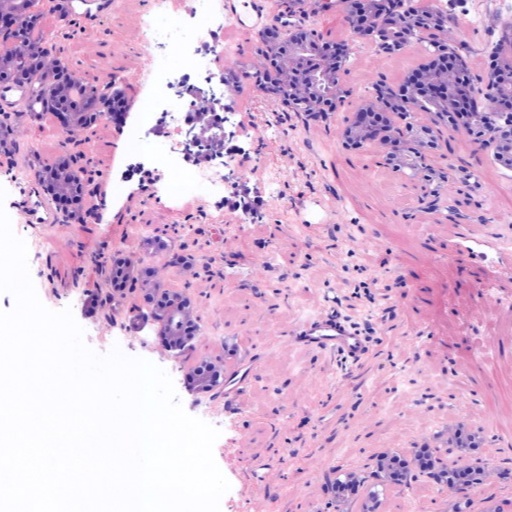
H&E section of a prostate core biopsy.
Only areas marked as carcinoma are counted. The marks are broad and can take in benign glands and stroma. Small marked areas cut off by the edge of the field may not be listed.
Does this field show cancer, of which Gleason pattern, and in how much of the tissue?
Yes: prostatic adenocarcinoma, Gleason pattern 4.
Pattern 4 in about 40% of the tissue.